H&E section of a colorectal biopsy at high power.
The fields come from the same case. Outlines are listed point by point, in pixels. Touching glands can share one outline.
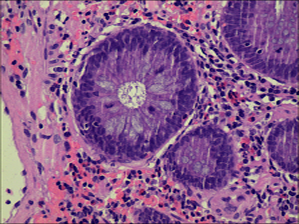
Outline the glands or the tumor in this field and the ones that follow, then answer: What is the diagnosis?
Glands in the picture above:
(148, 23) (124, 29) (91, 50) (80, 84) (72, 88) (84, 140) (122, 162) (156, 150) (178, 130) (195, 99) (195, 69) (173, 33)
(135, 212) (139, 223) (178, 223) (151, 208) (143, 207)
(220, 129) (209, 126) (196, 128) (174, 145) (167, 156) (164, 168) (185, 186) (189, 194) (189, 187) (192, 185) (215, 189) (226, 183) (233, 165) (232, 140)
(227, 0) (221, 19) (232, 50) (259, 72) (298, 81) (298, 0)
(298, 117) (275, 123) (267, 141) (271, 156) (291, 172) (298, 172)
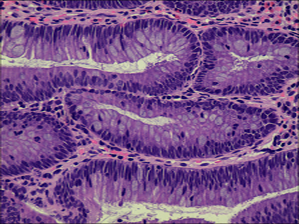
Glands in the picture above:
(198, 42) (164, 18) (129, 21) (123, 27) (66, 25) (54, 30) (5, 22) (0, 25) (0, 104) (47, 99) (56, 87) (72, 84) (150, 94) (173, 89) (196, 62)
(0, 111) (0, 175) (49, 167) (76, 149) (70, 132) (55, 116)
(0, 190) (0, 223) (56, 223) (50, 216) (31, 209)
(49, 2) (60, 7) (86, 6) (91, 9) (95, 9) (99, 7) (132, 8) (150, 0) (49, 0)
(298, 148) (201, 170) (90, 160) (54, 194) (79, 211) (70, 223) (298, 223)
(65, 98) (72, 116) (98, 136) (138, 153) (161, 157) (207, 157) (233, 151) (267, 135) (277, 121) (273, 109) (228, 101) (161, 103) (86, 89)
(163, 0) (168, 6) (179, 7) (183, 12) (198, 16) (234, 12) (255, 2) (255, 0)
(194, 88) (267, 94) (286, 78) (298, 76) (298, 40) (284, 33) (265, 36) (251, 28) (207, 29) (202, 35) (206, 59)
Low-grade intraepithelial neoplasia.